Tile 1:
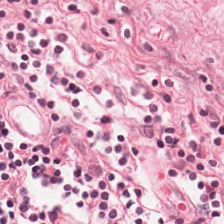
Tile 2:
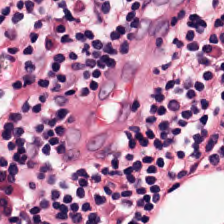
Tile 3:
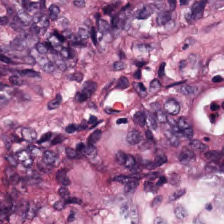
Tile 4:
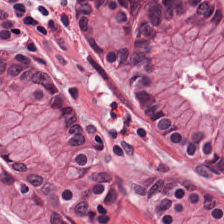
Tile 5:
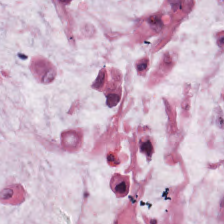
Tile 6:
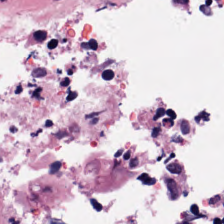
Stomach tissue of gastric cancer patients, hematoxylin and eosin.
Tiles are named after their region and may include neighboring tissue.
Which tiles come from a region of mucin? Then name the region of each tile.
Tile 5.
Tile 1: lymphocyte aggregate.
Tile 2: lymphocyte aggregate.
Tile 3: tumor epithelium.
Tile 4: normal gastric mucosa.
Tile 5: mucin.
Tile 6: debris.